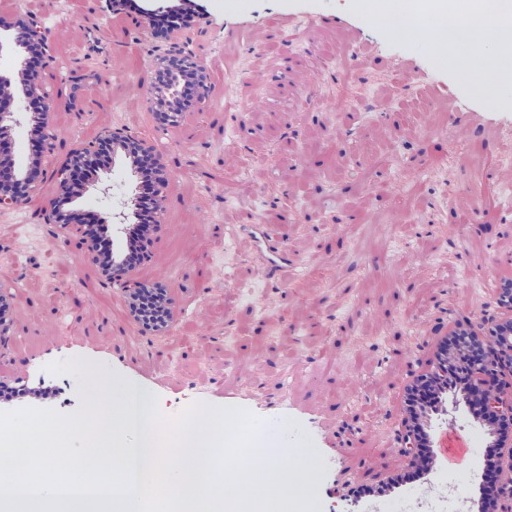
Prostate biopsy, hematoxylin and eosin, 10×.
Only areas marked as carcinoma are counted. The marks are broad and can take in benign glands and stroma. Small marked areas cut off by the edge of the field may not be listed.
No carcinoma. Benign prostate.